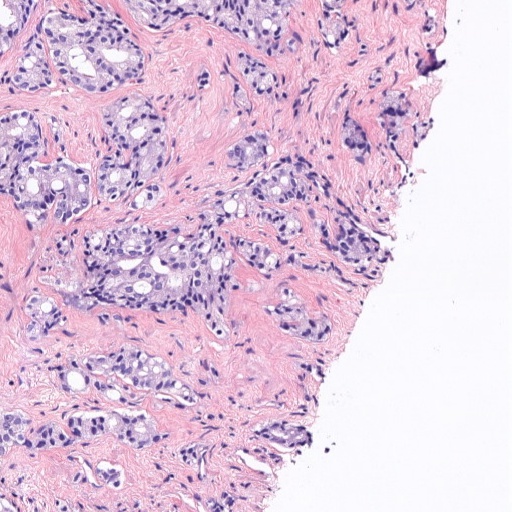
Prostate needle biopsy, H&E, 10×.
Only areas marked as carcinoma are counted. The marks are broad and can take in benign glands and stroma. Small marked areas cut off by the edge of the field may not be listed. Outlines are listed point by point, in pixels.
Adenocarcinoma of the prostate, Gleason pattern 4 in about 55% of the tissue.
There is a cribriform component.
Pattern 4:
199,396 176,371 169,355 149,343 128,338 105,352 79,351 56,368 52,388 62,409 61,419 35,423 23,407 0,404 0,469 21,444 34,450 56,450 101,438 119,440 137,451 153,450 174,436 164,430 147,406 158,411 185,409 198,404
0,115 0,194 15,203 28,233 41,232 55,220 71,224 90,204 85,165 39,161 41,125 35,115 23,108
115,0 143,33 216,21 241,43 228,107 235,137 220,159 229,185 190,233 173,222 88,227 86,284 49,270 36,272 36,282 80,314 103,305 152,314 194,309 220,343 231,334 225,290 245,288 285,332 307,344 327,340 337,326 303,297 302,275 361,291 366,285 349,278 376,264 379,247 354,220 356,204 322,169 341,150 363,167 374,150 396,150 416,101 388,86 383,73 441,27 429,0 312,0 311,14 291,33 301,0
45,13 50,66 68,86 99,96 134,82 146,71 145,50 133,39 123,17 101,0 80,0 87,11 83,17 55,8
138,90 107,96 101,106 101,119 119,138 95,169 92,191 104,204 115,204 136,185 152,182 168,156 165,119 156,102